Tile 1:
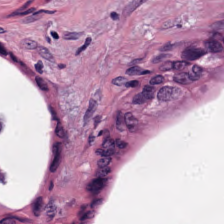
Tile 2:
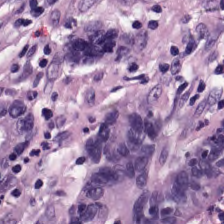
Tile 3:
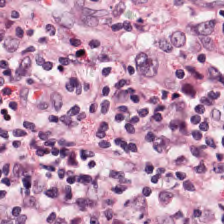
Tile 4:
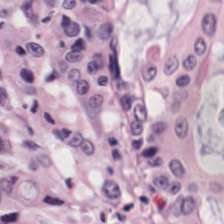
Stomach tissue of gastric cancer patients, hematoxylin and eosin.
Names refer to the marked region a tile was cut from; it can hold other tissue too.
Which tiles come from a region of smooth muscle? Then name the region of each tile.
None of them.
Tile 1: tumor epithelium.
Tile 2: tumor epithelium.
Tile 3: lymphocyte aggregate.
Tile 4: tumor epithelium.